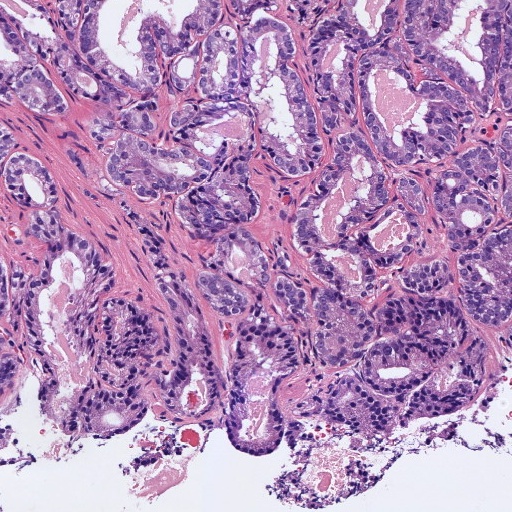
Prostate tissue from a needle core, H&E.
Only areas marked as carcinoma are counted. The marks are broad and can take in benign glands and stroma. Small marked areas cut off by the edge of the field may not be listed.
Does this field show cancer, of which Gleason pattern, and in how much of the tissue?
Yes: prostatic adenocarcinoma, Gleason pattern 3.
Pattern 3 in nearly all of the tissue.